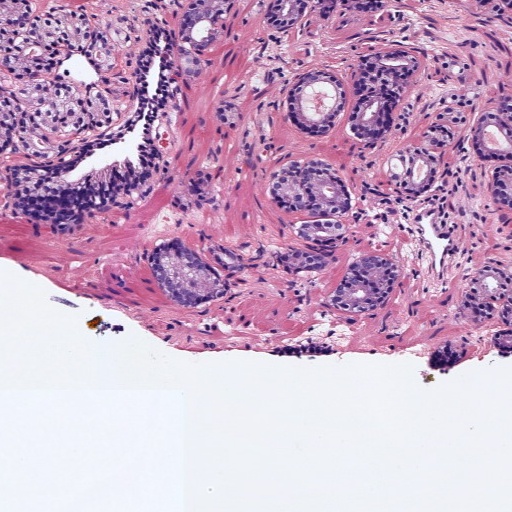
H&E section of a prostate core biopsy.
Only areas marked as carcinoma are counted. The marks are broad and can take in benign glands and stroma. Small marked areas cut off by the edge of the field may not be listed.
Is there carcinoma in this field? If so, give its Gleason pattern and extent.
Yes: prostatic adenocarcinoma, Gleason pattern 4.
Pattern 4 in about 10% of the tissue.
Cribriform pattern: absent.